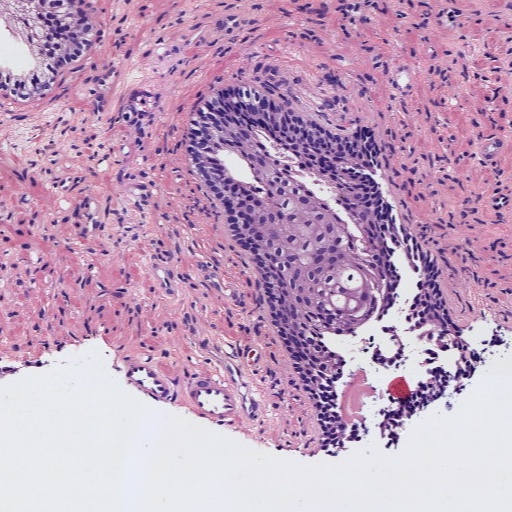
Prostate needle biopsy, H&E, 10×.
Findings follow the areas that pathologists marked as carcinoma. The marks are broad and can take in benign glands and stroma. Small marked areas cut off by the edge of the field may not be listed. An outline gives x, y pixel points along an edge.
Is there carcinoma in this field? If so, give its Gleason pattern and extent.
No carcinoma. Benign prostate.